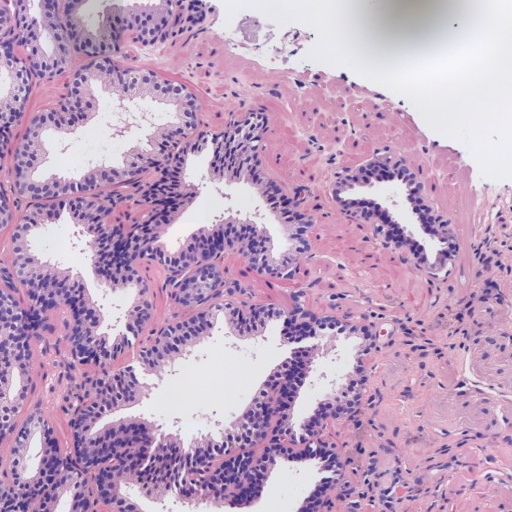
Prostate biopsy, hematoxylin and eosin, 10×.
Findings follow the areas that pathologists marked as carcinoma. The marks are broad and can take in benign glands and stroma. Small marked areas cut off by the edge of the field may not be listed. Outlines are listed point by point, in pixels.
No carcinoma. Benign prostate.